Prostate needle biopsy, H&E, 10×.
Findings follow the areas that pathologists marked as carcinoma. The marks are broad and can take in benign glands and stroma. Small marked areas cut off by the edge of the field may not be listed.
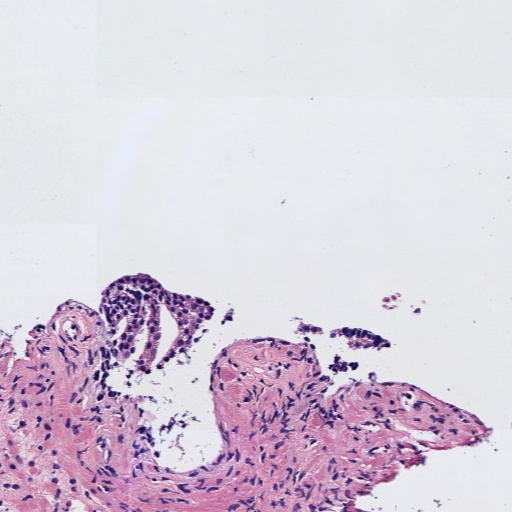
No carcinoma. Benign prostate.